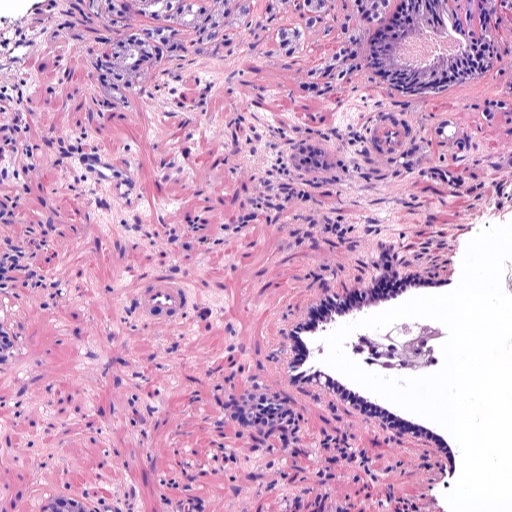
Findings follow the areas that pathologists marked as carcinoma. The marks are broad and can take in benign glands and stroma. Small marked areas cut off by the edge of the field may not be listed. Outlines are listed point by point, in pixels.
H&E section of a prostate core biopsy.
Diagnosis: prostatic adenocarcinoma
Gleason pattern 4: about 10% of the tissue
Pattern 4:
(69, 0) (101, 45) (94, 88) (120, 114) (134, 110) (144, 78) (164, 57) (187, 52) (218, 58) (218, 41) (242, 34) (275, 42) (284, 61) (298, 59) (301, 93) (336, 95) (358, 72) (366, 30) (396, 0)